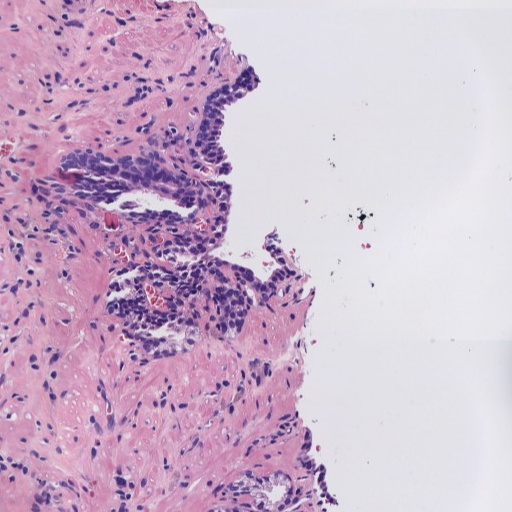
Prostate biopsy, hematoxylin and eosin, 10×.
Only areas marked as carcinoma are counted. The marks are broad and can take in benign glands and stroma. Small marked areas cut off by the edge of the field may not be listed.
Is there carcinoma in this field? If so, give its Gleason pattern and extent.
No carcinoma. Benign prostate.